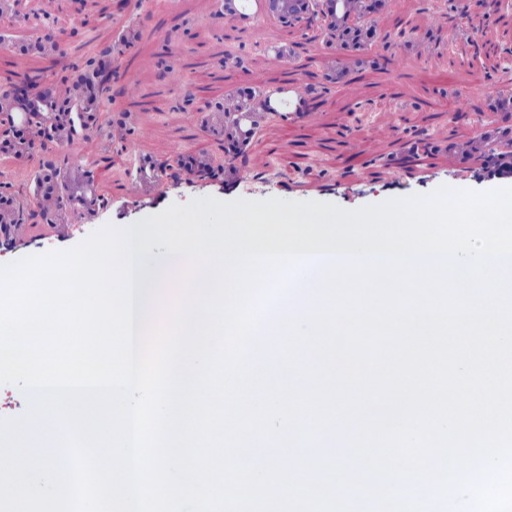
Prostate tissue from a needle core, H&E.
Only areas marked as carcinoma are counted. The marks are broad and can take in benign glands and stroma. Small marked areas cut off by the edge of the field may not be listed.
Adenocarcinoma, Gleason pattern 4 in nearly all of the tissue.
No cribriform glands.